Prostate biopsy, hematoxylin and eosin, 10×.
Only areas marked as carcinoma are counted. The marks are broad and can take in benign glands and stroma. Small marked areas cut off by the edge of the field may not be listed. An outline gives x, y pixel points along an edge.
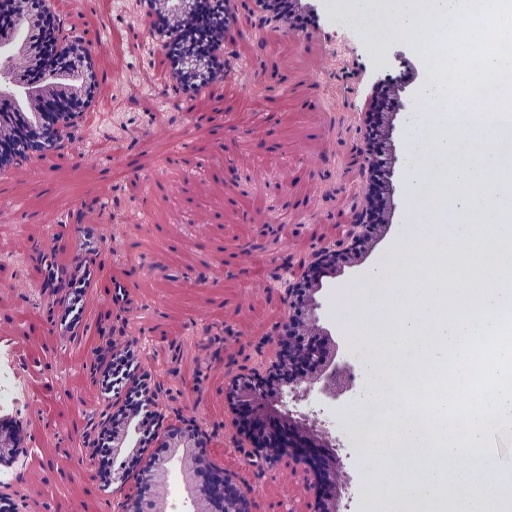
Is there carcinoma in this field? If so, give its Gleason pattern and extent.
No carcinoma. Benign prostate.